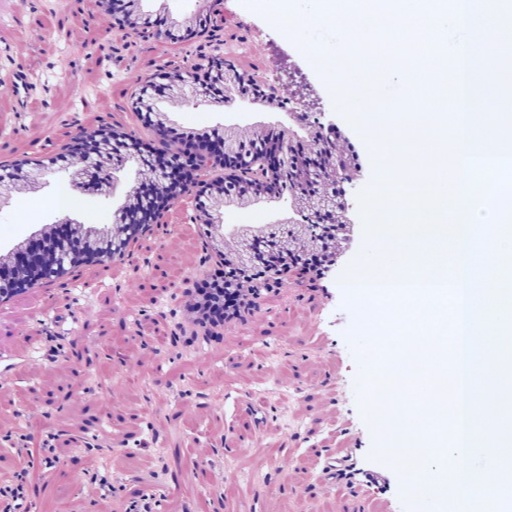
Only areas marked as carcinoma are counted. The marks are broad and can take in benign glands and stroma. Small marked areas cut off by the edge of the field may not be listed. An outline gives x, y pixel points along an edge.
Prostate needle biopsy, H&E, 10×.
No carcinoma. Benign prostate.